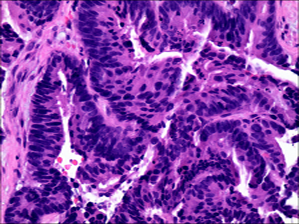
H&E section of a colorectal biopsy at high power.
The findings are those of adenocarcinoma.